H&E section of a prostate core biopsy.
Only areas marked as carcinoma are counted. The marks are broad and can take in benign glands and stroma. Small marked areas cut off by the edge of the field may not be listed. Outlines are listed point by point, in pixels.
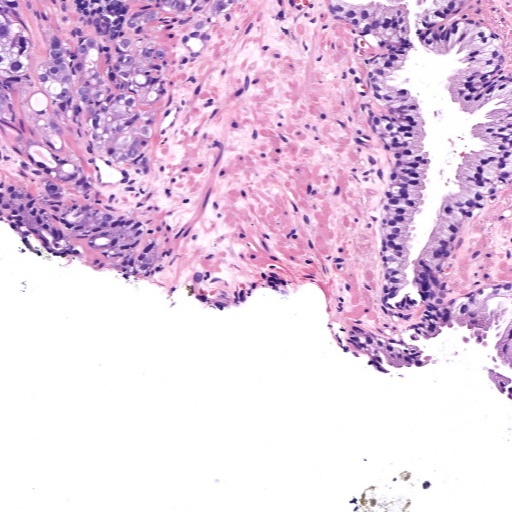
Prostatic adenocarcinoma, Gleason pattern 4 in about 20% of the tissue.
Pattern 4:
0,0 0,133 43,182 55,221 78,244 122,271 154,271 165,261 162,244 96,200 77,167 85,148 124,166 145,163 153,115 166,99 166,54 149,32 167,17 231,20 248,0 135,0 118,47 89,29 78,0